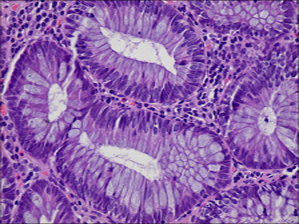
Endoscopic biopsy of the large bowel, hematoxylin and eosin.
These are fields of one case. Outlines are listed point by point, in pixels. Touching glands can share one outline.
Epithelium in the picture above:
0,157 0,223 8,223 15,184 8,160
5,95 20,141 34,156 54,156 61,178 105,212 167,223 230,181 228,151 212,131 97,100 81,66 53,42 28,45
12,222 74,223 67,199 55,186 45,180 36,181 23,194
67,12 68,43 109,87 153,102 184,96 198,83 201,43 161,0 76,0
191,5 207,25 254,35 287,31 293,12 288,0 194,0
298,184 274,180 261,189 256,185 229,189 217,197 217,204 211,203 191,220 193,223 298,223
298,49 277,47 260,56 232,84 219,122 227,143 247,166 284,167 289,159 298,163
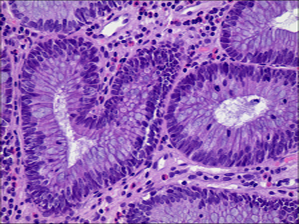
Epithelium in the picture above:
5,48 0,49 0,144 4,141 11,99 11,62
13,13 22,21 51,31 77,29 98,10 107,11 125,0 10,0
169,50 151,47 131,59 96,118 85,116 98,85 96,49 79,38 49,40 30,51 21,76 26,191 44,204 44,216 64,212 106,178 115,182 153,148 167,83 179,67
127,219 128,223 298,223 298,202 183,190 143,201
171,94 168,136 196,161 250,164 298,140 298,72 204,65
231,8 221,30 221,45 230,56 241,61 298,65 298,0 240,0
Diagnosis: low-grade dysplasia (intraepithelial neoplasia).